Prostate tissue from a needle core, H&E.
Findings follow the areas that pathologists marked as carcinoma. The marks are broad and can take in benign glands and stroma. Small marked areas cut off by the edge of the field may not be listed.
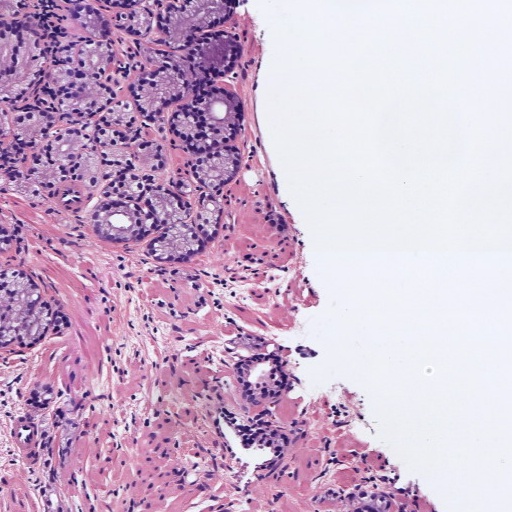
Diagnosis: adenocarcinoma
Gleason pattern 4: about 10% of the tissue